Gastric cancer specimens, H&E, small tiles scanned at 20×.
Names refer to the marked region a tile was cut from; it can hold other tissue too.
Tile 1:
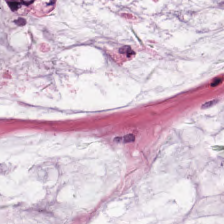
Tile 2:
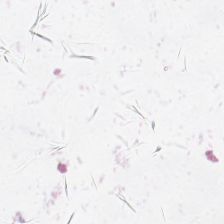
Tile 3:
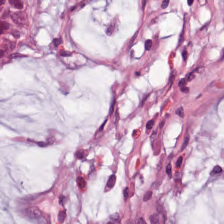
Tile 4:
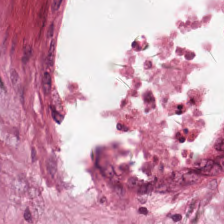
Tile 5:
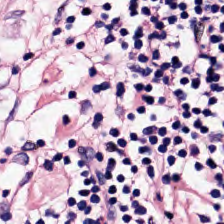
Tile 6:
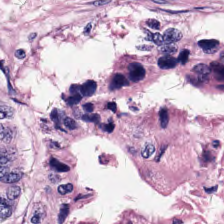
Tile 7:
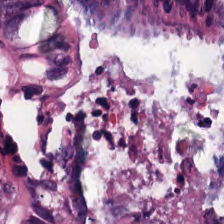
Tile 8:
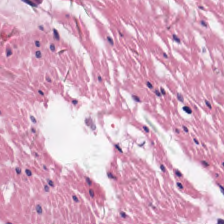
Tile 1: mucus.
Tile 2: mucus.
Tile 3: mucus.
Tile 4: debris.
Tile 5: lymphocyte aggregate.
Tile 6: tumor epithelium.
Tile 7: debris.
Tile 8: muscle.